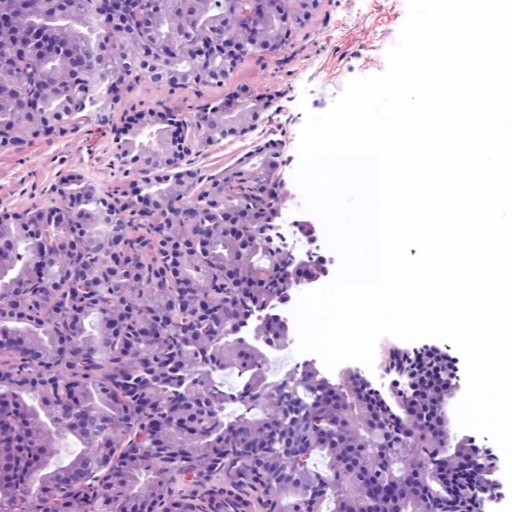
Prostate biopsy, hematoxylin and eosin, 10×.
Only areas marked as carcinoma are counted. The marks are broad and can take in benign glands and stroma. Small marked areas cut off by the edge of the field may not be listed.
Diagnosis: prostatic adenocarcinoma
Gleason pattern 4: nearly all of the tissue
Cribriform pattern: absent.